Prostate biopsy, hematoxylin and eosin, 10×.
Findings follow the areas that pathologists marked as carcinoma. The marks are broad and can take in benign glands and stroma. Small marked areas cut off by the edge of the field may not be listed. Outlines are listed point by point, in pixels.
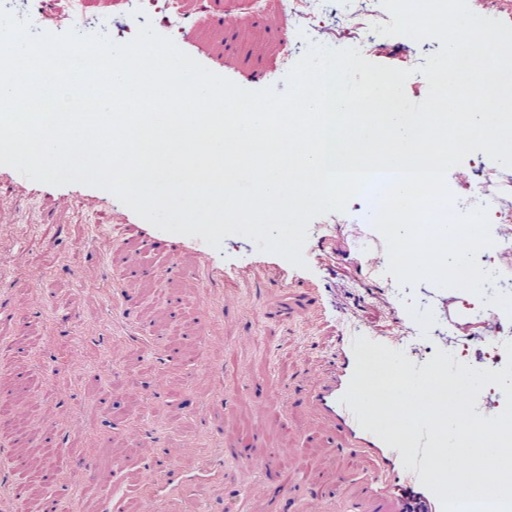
Benign prostatic tissue; no carcinoma.